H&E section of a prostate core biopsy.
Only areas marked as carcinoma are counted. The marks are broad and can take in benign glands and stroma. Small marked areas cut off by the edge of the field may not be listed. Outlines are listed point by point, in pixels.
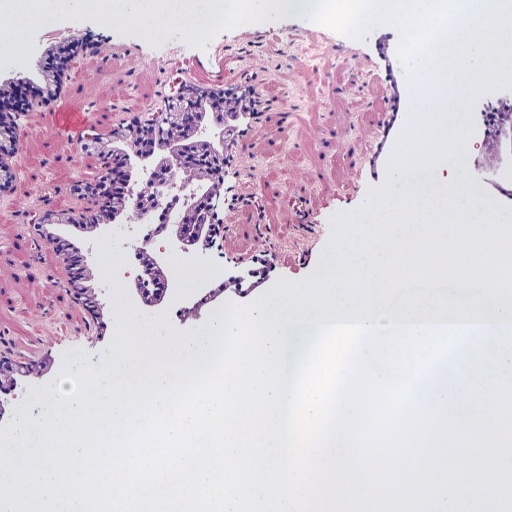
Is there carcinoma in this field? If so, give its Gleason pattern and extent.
Benign prostatic tissue; no carcinoma.